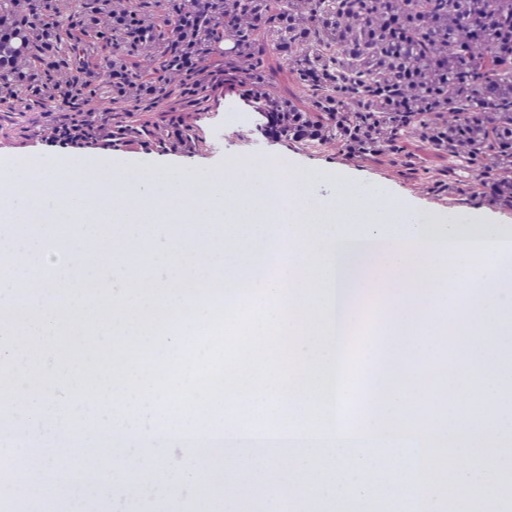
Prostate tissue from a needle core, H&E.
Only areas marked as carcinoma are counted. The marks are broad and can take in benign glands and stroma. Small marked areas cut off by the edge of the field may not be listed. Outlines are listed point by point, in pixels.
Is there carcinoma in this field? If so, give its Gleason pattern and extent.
Yes: adenocarcinoma, Gleason pattern 5.
Pattern 5 in nearly all of the tissue.
Pattern 5:
0,0 0,139 142,148 257,103 417,201 511,221 511,0